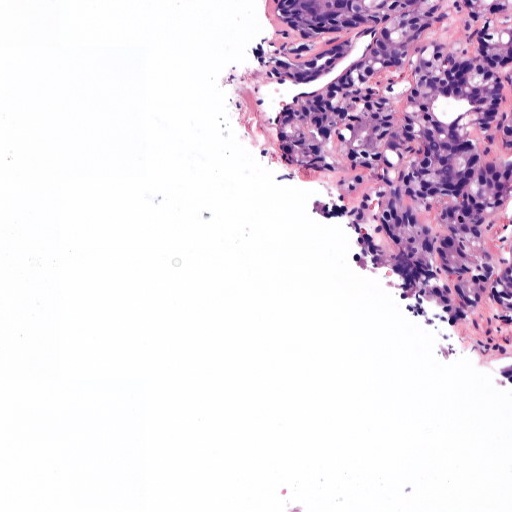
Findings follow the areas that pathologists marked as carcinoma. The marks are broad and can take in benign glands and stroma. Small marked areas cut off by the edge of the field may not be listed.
Prostate needle biopsy, H&E, 10×.
Adenocarcinoma, Gleason pattern 4 in about 25% of the tissue.